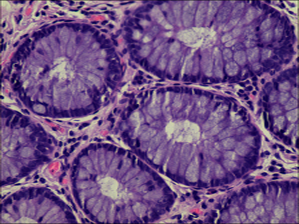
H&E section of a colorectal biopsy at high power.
Findings: bland colorectal crypts without dysplasia.